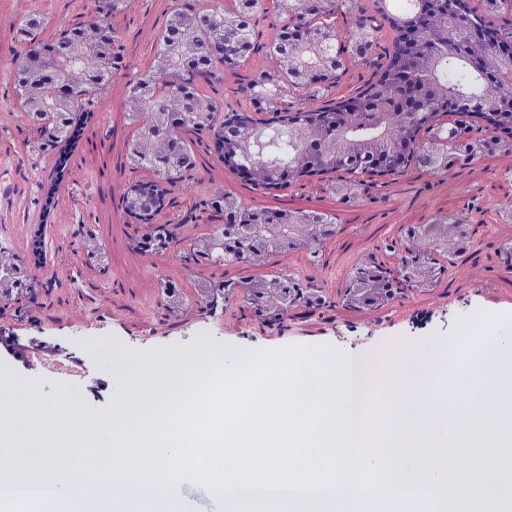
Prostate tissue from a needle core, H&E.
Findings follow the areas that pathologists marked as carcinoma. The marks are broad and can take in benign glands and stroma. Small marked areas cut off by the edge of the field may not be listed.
Adenocarcinoma, Gleason pattern 4 in about 70% of the tissue.
There is a cribriform component.